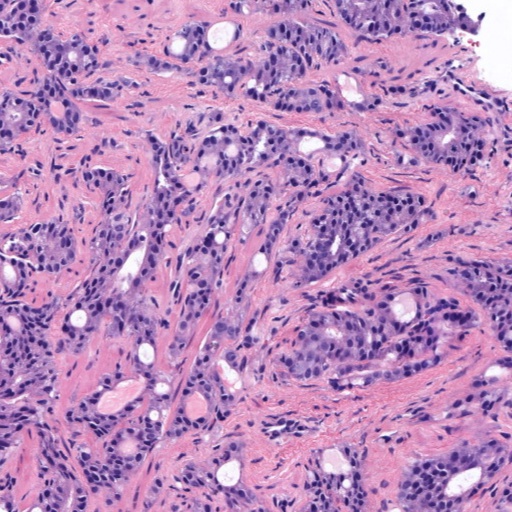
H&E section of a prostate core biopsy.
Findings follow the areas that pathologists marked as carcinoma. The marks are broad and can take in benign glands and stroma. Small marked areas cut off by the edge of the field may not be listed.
Prostatic adenocarcinoma, Gleason pattern 4 in nearly all of the tissue.